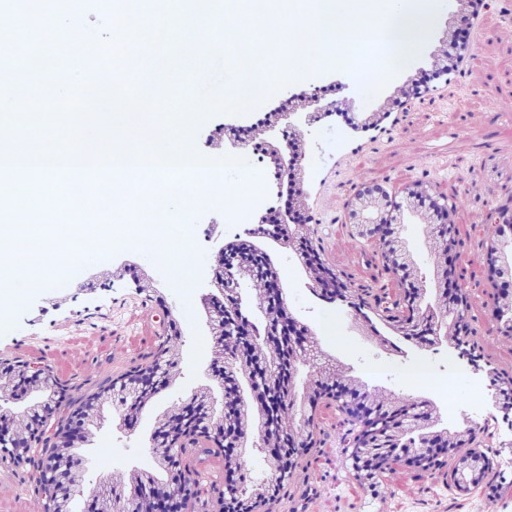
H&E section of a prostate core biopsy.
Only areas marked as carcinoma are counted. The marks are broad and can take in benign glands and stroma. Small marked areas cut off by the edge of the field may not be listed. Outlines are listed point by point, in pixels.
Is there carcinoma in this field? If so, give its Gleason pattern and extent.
Benign prostatic tissue; no carcinoma.